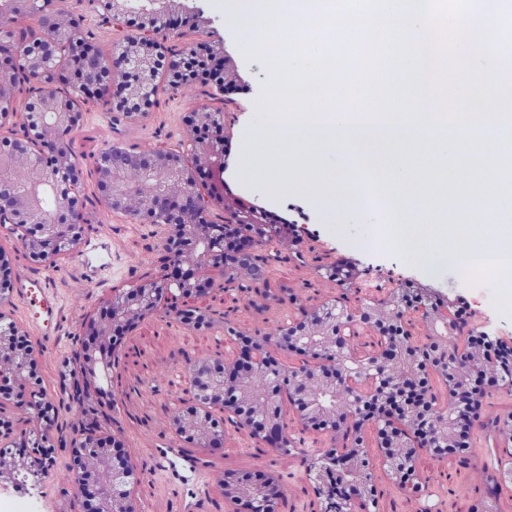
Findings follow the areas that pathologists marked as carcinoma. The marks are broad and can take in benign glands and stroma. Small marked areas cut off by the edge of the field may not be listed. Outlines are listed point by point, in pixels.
Prostate biopsy, hematoxylin and eosin, 10×.
Diagnosis: prostatic adenocarcinoma
Gleason pattern 4: nearly all of the tissue
Pattern 4:
0,0 0,480 55,511 511,511 511,343 384,311 255,219 243,115 173,1